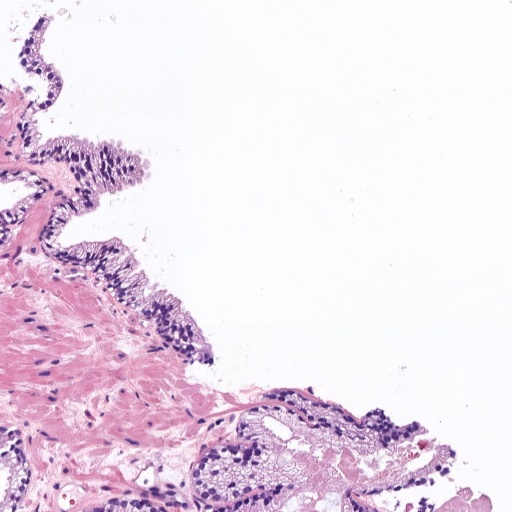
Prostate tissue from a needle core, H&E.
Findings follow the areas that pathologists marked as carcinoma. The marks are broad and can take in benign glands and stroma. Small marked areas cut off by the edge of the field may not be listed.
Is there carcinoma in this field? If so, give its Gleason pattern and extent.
Yes: adenocarcinoma, Gleason pattern 3.
Pattern 3 in about 40% of the tissue.